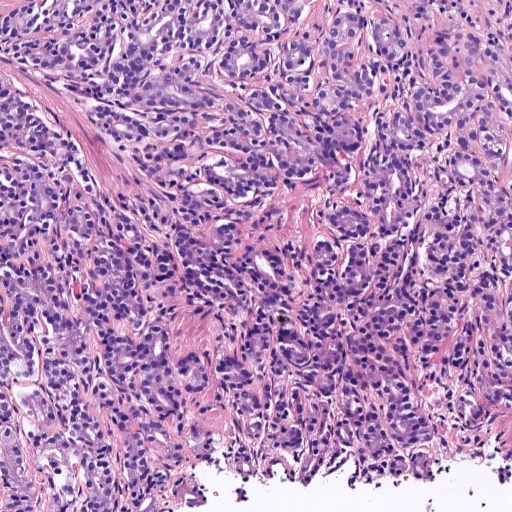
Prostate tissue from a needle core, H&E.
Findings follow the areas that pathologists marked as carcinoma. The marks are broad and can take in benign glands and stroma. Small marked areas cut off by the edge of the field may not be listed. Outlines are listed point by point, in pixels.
Diagnosis: prostatic adenocarcinoma
Gleason pattern 4: nearly all of the tissue
Pattern 4:
511,0 497,84 416,81 402,22 326,0 152,23 109,3 0,50 0,511 155,511 198,462 382,462 511,410